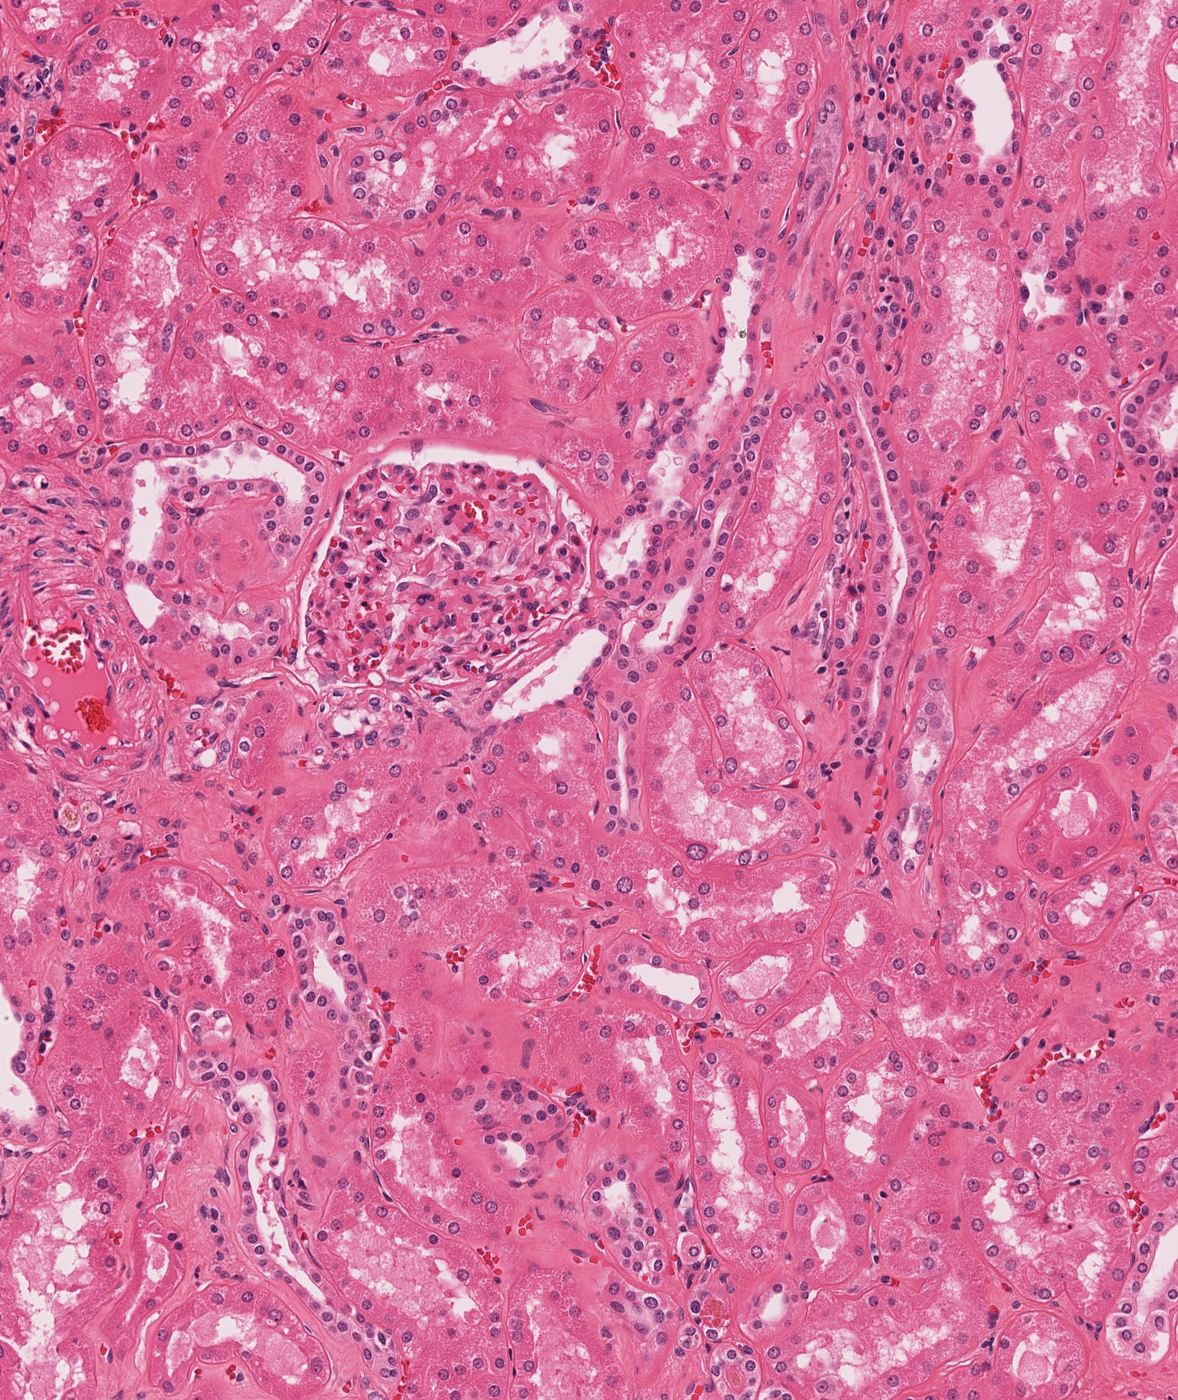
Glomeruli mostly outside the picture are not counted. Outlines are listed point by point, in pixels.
Renal histology, hematoxylin and eosin.
Normal glomerulus: 586,479 470,435 412,437 356,457 292,566 278,620 286,684 336,713 452,727 517,697 589,595 609,541
One normal glomerulus.